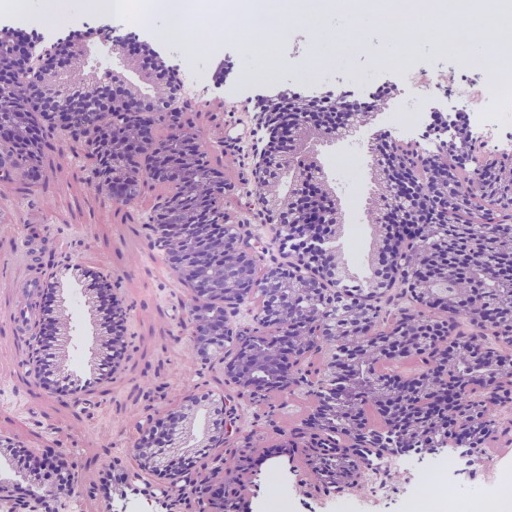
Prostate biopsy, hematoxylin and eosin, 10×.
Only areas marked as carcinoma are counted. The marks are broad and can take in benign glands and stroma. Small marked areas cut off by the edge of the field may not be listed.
Adenocarcinoma, Gleason pattern 4 in about 75% of the tissue.
No cribriform glands.